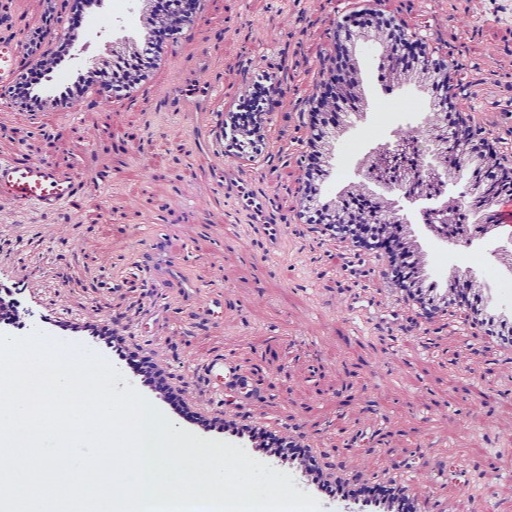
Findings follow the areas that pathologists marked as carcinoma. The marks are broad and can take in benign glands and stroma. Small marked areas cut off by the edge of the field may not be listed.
Prostate biopsy, hematoxylin and eosin, 10×.
Benign prostatic tissue; no carcinoma.